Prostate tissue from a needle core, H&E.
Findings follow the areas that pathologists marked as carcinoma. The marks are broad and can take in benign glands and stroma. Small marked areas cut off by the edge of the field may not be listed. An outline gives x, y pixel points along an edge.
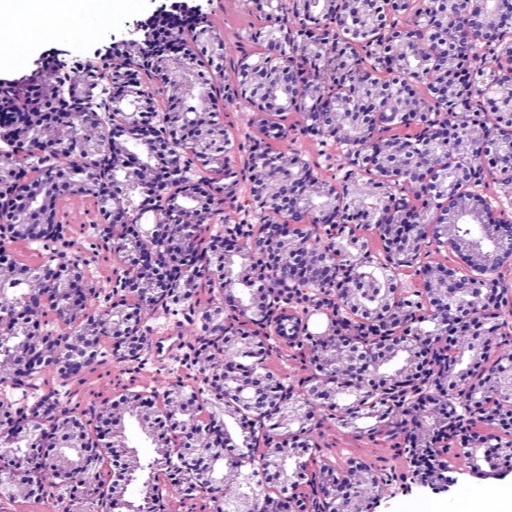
Adenocarcinoma of the prostate, Gleason pattern 4 in nearly all of the tissue.
Cribriform pattern: absent.
Pattern 4:
511,0 199,0 4,88 0,511 351,511 509,446